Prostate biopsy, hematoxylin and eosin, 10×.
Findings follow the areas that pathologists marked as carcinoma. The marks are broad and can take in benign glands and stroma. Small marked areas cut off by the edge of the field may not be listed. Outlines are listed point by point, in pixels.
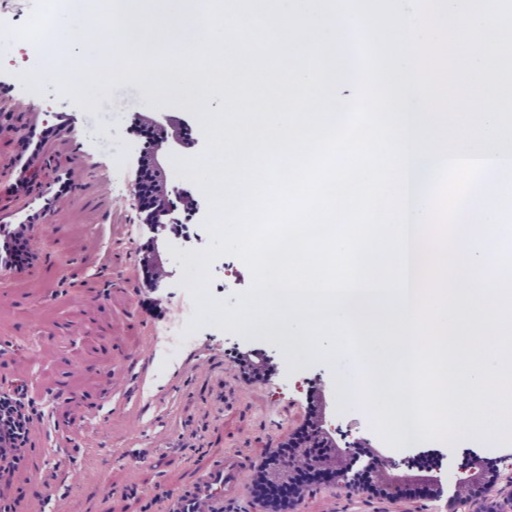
Adenocarcinoma, Gleason pattern 4 in about 15% of the tissue.
No cribriform glands.
Pattern 4:
(242, 468) (254, 458) (250, 511) (511, 511) (511, 455) (485, 459) (464, 446) (452, 479) (444, 478) (450, 456) (441, 448) (382, 470) (334, 434) (314, 381) (289, 397) (280, 423)